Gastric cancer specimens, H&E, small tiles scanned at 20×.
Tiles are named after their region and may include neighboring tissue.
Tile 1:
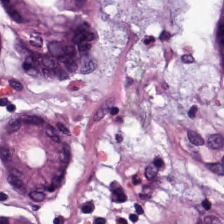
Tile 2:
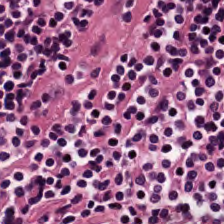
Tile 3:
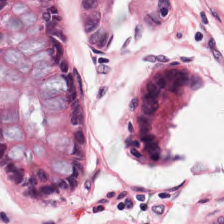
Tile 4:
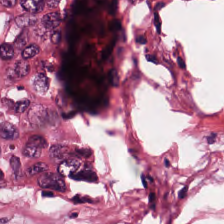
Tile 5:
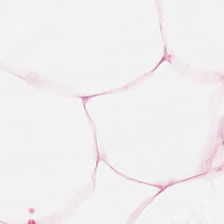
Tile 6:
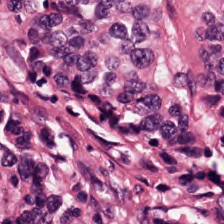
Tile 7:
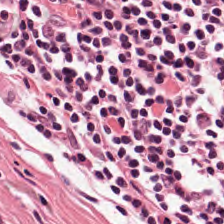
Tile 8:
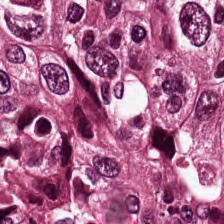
Tile 1: tumor epithelium.
Tile 2: lymphocyte aggregate.
Tile 3: normal gastric mucosa.
Tile 4: tumor epithelium.
Tile 5: adipose tissue.
Tile 6: tumor epithelium.
Tile 7: lymphocyte aggregate.
Tile 8: tumor epithelium.